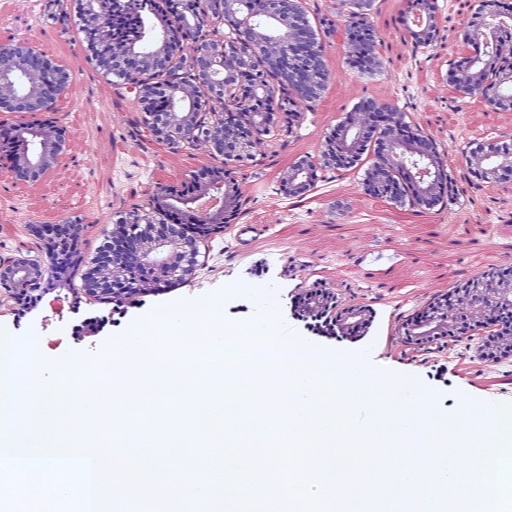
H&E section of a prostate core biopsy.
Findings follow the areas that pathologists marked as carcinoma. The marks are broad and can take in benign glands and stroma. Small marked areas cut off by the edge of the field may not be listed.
Adenocarcinoma, Gleason pattern 3 in nearly all of the tissue.